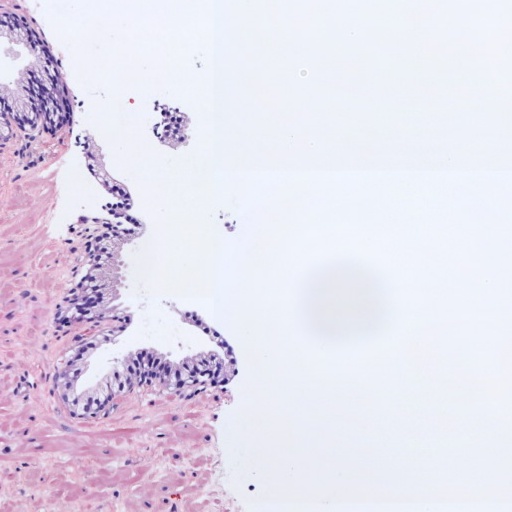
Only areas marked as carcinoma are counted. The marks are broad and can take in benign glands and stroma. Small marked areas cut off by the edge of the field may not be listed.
H&E section of a prostate core biopsy.
No carcinoma. Benign prostate.